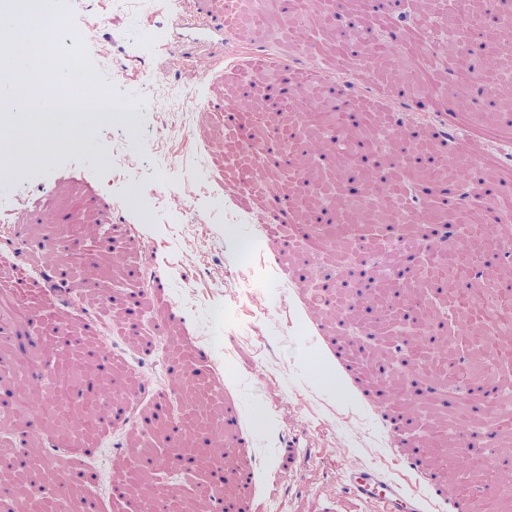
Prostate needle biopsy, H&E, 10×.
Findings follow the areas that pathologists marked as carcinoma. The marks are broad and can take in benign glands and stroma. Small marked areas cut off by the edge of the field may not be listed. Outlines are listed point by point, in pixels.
Benign prostatic tissue; no carcinoma.